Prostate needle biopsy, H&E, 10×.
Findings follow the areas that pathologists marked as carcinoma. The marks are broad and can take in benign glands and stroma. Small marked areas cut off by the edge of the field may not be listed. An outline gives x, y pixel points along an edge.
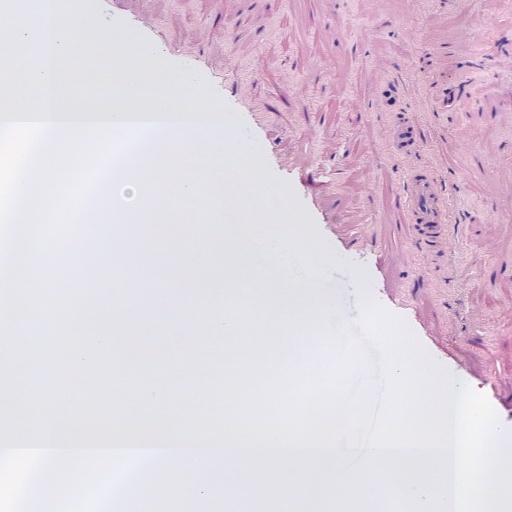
No carcinoma. Benign prostate.